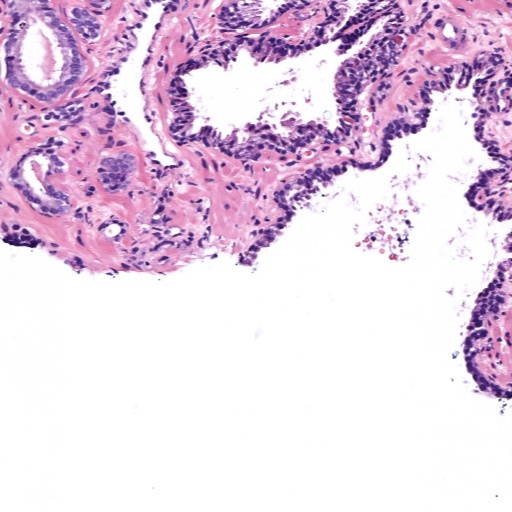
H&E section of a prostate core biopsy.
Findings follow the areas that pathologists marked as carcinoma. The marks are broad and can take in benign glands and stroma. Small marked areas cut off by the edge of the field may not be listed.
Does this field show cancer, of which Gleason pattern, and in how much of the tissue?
Yes: adenocarcinoma, Gleason pattern 3.
Pattern 3 in about 10% of the tissue.